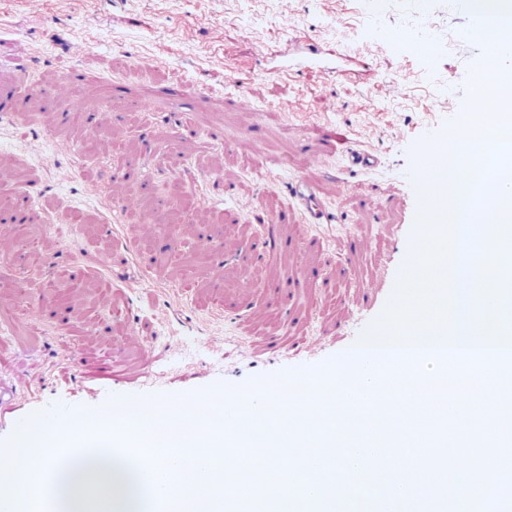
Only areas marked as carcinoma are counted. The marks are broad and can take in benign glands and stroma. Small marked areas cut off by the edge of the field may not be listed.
Prostate tissue from a needle core, H&E.
No carcinoma. Benign prostate.